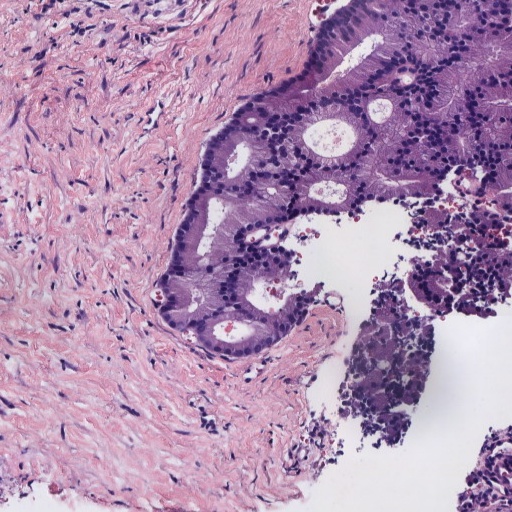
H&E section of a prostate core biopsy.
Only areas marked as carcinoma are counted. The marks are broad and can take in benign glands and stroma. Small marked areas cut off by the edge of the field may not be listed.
Adenocarcinoma, Gleason pattern 4 in about 40% of the tissue.
Cribriform glands are present.